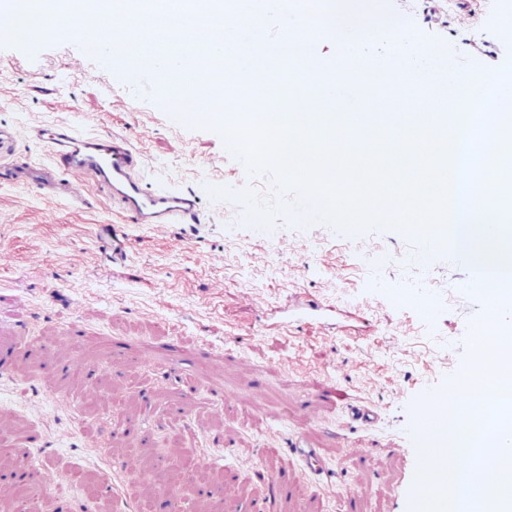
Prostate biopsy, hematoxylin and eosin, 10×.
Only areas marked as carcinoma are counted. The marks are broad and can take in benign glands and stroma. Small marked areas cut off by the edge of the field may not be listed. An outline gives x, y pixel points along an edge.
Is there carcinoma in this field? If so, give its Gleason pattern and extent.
Benign prostatic tissue; no carcinoma.